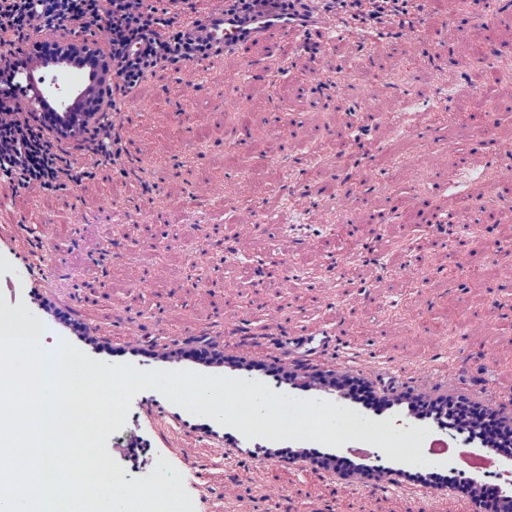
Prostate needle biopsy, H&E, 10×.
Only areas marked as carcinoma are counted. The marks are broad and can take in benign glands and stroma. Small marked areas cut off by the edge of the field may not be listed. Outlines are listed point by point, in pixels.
Benign prostatic tissue; no carcinoma.